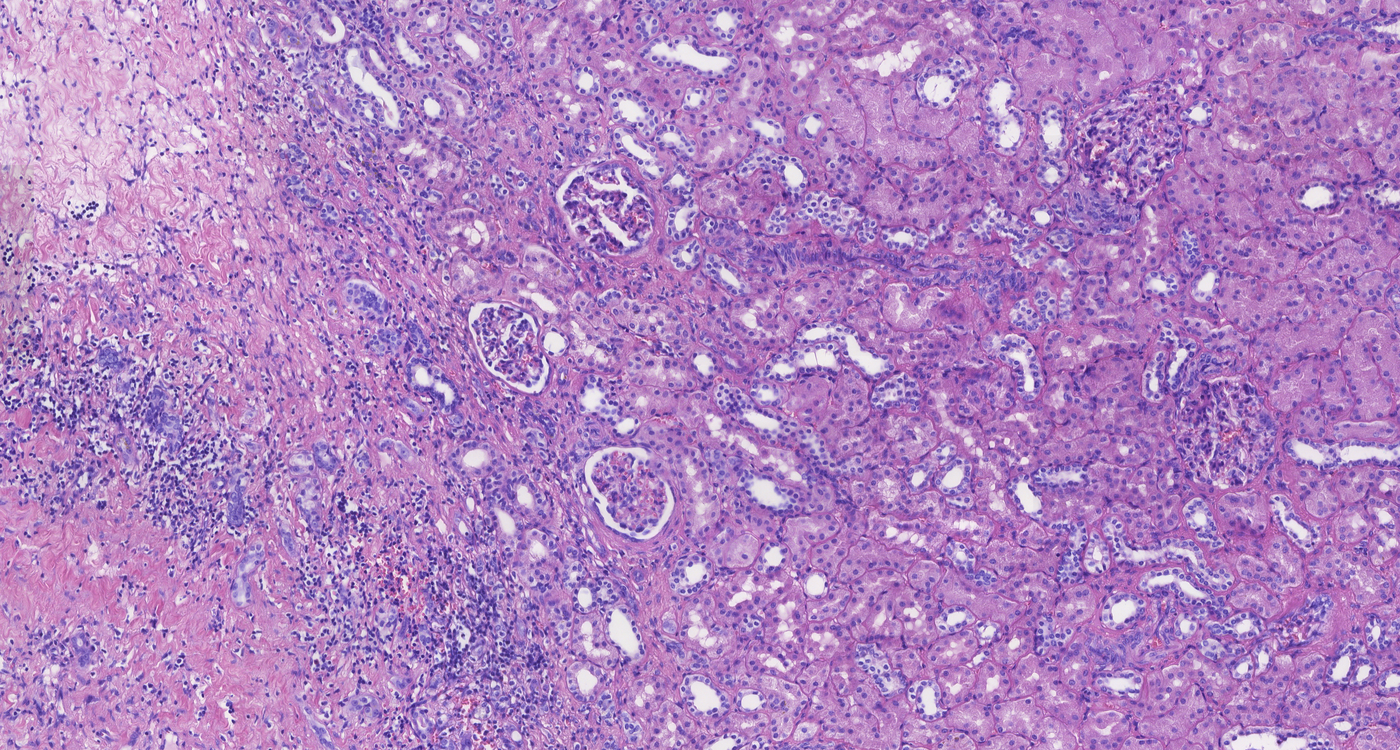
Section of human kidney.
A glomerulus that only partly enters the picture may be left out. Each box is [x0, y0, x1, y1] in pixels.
5 glomeruli, none sclerotic.
Non-sclerosed:
- [468, 297, 555, 396]
- [553, 162, 659, 265]
- [587, 442, 679, 544]
- [1044, 78, 1188, 244]
- [1170, 372, 1281, 493]